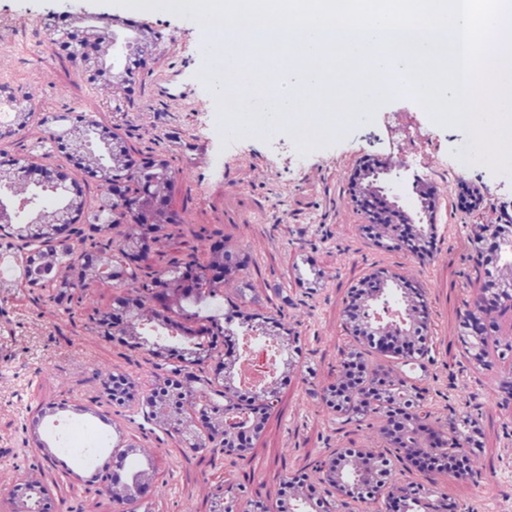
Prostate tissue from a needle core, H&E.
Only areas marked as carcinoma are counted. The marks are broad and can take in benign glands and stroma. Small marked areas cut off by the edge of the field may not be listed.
Adenocarcinoma, Gleason pattern 4 in nearly all of the tissue.
No cribriform glands.